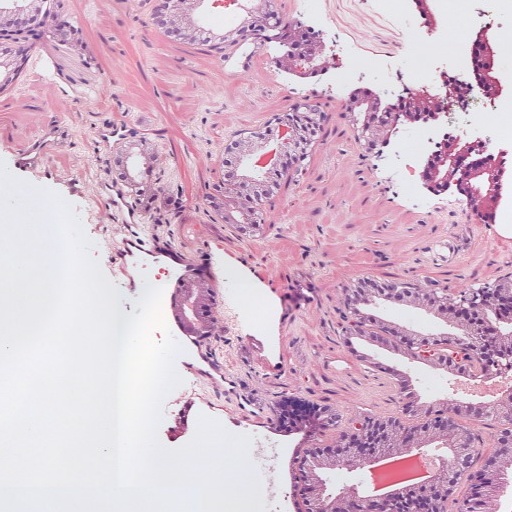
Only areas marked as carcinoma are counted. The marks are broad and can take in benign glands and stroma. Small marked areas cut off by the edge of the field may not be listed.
Prostate tissue from a needle core, H&E.
Diagnosis: prostatic adenocarcinoma
Gleason pattern 3: about 25% of the tissue
Gleason pattern 4: about 20% of the tissue